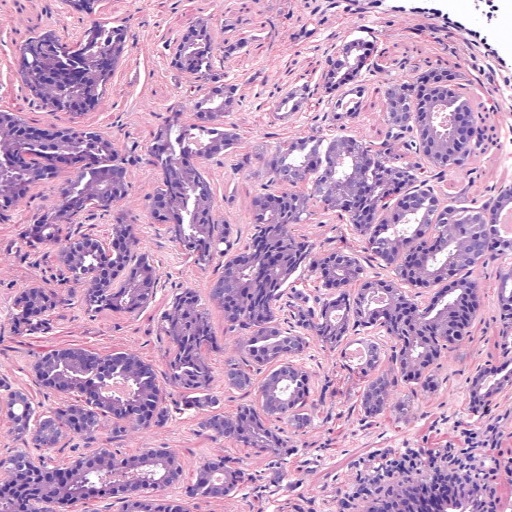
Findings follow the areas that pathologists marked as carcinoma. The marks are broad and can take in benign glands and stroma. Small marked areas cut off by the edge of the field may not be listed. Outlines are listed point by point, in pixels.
Prostate biopsy, hematoxylin and eosin, 10×.
Adenocarcinoma of the prostate, Gleason pattern 4 in about 25% and pattern 3 in about 10% of the tissue.
No cribriform glands.
Pattern 4:
(0, 511) (106, 511) (107, 502) (128, 492) (179, 484) (183, 470) (171, 452) (128, 457) (112, 445) (98, 445) (96, 410) (66, 400) (39, 421) (24, 447) (2, 460)
(148, 130) (142, 154) (156, 168) (158, 182) (145, 193) (144, 207) (173, 238) (184, 278) (182, 292) (171, 305) (164, 304) (161, 268) (150, 251) (140, 250) (139, 221) (133, 208) (125, 205) (114, 220) (114, 253) (98, 273) (88, 309) (96, 315) (126, 314) (134, 318) (153, 314) (161, 321) (178, 352) (169, 363) (170, 380) (198, 389) (177, 403) (177, 409) (196, 411) (227, 405) (226, 415) (198, 420) (191, 434) (203, 441) (234, 446) (240, 413) (255, 384) (255, 377) (237, 355) (236, 339) (272, 321) (296, 332) (311, 351) (338, 344) (358, 329) (377, 330) (396, 344) (361, 397) (360, 407) (369, 419) (396, 390) (410, 382) (431, 393) (443, 389) (445, 376) (436, 369) (446, 351) (462, 344) (477, 325) (487, 295) (482, 283) (474, 279) (449, 283) (422, 308) (399, 285) (376, 274) (361, 284) (352, 299) (341, 292) (317, 311) (306, 289) (289, 283) (317, 251) (316, 244) (294, 232) (312, 210) (331, 206) (351, 235) (360, 236) (397, 196) (416, 188) (419, 181) (415, 175) (382, 164) (354, 135) (335, 134) (298, 193) (254, 192) (246, 241) (236, 254) (233, 220) (221, 207) (217, 186) (196, 161) (242, 149) (249, 143) (247, 136) (187, 125) (184, 101)
Pattern 3:
(0, 398) (0, 439) (11, 440) (27, 431) (45, 398) (55, 391) (89, 397) (120, 419) (132, 420) (138, 429) (143, 429) (153, 421) (159, 388) (150, 364) (138, 352) (120, 350) (104, 354) (88, 346) (66, 344) (50, 347) (39, 354) (26, 389) (15, 388) (5, 398)
(471, 98) (450, 85) (416, 83) (413, 112) (429, 174) (418, 191) (411, 190) (371, 224) (360, 250) (320, 252) (315, 267) (326, 291) (351, 285) (372, 267) (388, 268) (403, 284) (427, 291) (484, 262) (480, 262) (485, 257) (488, 260) (495, 251) (511, 250) (511, 179) (486, 202) (470, 208) (448, 208) (435, 196) (438, 178) (477, 135) (478, 118)